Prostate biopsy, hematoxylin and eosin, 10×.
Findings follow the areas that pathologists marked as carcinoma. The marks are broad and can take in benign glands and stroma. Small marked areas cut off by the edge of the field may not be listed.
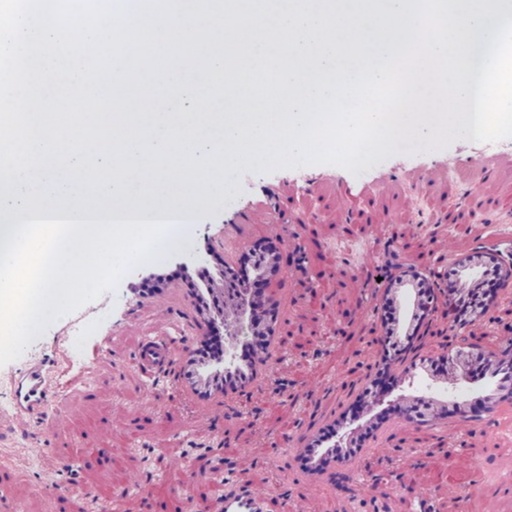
Benign prostatic tissue; no carcinoma.